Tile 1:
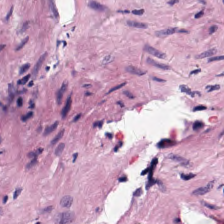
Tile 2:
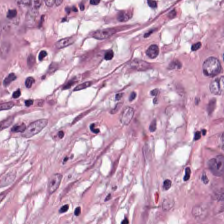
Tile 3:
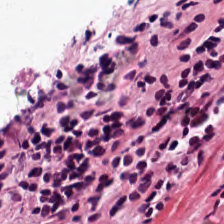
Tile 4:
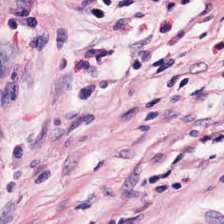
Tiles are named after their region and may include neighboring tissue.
Gastric cancer specimens, H&E, small tiles scanned at 20×.
Tile 1: smooth muscle.
Tile 2: stroma.
Tile 3: lymphocyte aggregate.
Tile 4: stroma.